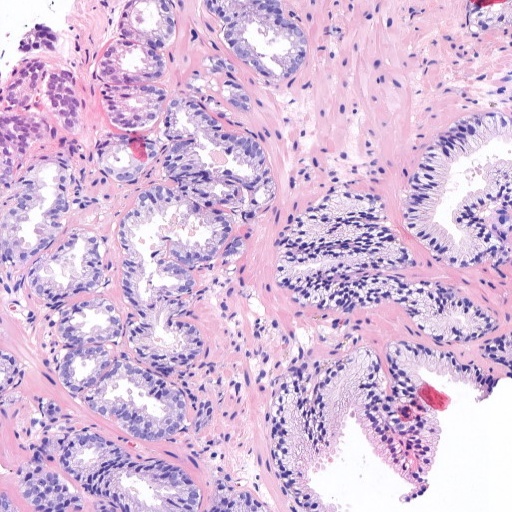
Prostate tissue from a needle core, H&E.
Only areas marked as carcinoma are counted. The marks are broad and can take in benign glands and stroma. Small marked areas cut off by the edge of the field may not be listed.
Diagnosis: prostatic adenocarcinoma
Gleason pattern 3: about 50% of the tissue